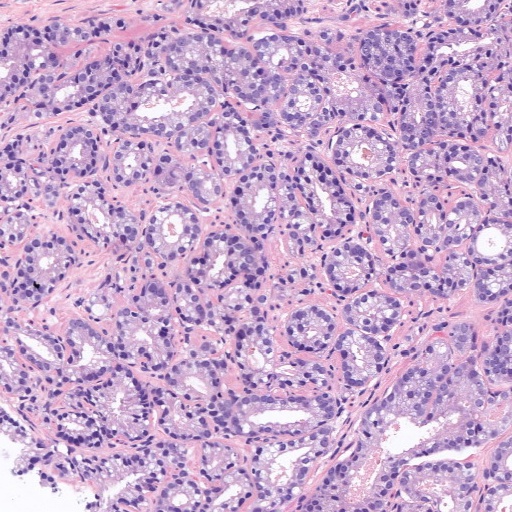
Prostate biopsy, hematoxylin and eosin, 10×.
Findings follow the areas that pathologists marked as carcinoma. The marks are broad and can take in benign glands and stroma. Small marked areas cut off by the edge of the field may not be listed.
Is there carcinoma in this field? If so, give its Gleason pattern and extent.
Yes: adenocarcinoma, Gleason pattern 3.
Pattern 3 in nearly all of the tissue.